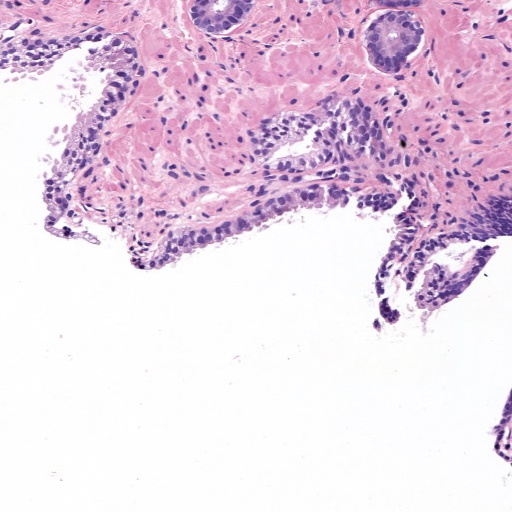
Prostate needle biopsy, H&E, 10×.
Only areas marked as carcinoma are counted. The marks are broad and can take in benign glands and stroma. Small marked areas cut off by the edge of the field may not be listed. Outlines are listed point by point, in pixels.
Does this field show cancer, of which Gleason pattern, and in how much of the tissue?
Yes: prostatic adenocarcinoma, Gleason pattern 3.
Pattern 3 in about 5% of the tissue.
Pattern 3:
(188, 23) (200, 40) (225, 40) (251, 18) (263, 0) (191, 0)
(423, 0) (377, 0) (376, 9) (364, 21) (361, 36) (364, 57) (377, 74) (396, 78) (424, 44) (428, 32) (415, 15)